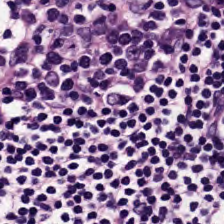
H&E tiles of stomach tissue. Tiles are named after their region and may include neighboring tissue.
Tissue type: lymphocyte aggregate.
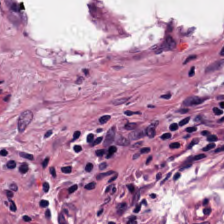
Tissue type: stroma.
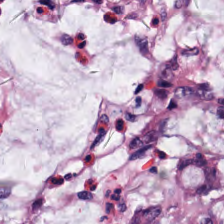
Tissue type: mucin.
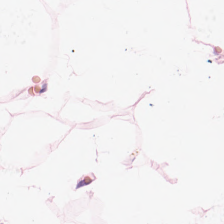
Tissue type: adipose tissue.
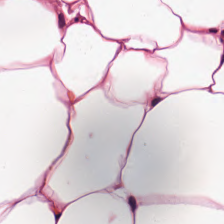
Tissue type: adipose tissue.
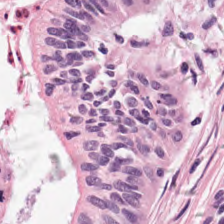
Tissue type: tumor epithelium.